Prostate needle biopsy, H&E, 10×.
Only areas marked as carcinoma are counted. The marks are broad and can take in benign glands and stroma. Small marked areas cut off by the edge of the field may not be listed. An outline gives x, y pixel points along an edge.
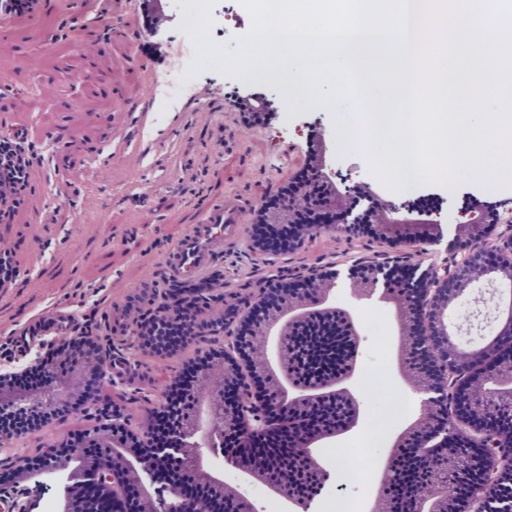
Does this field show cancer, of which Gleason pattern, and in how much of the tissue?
Yes: adenocarcinoma of the prostate, Gleason pattern 4.
Pattern 4 in about 60% of the tissue.
Pattern 4:
511,199 464,190 452,223 441,192 382,214 334,178 307,125 243,210 254,202 254,249 230,275 173,283 113,334 47,346 0,380 0,492 61,464 66,511 253,511 238,468 312,510 317,445 345,435 370,337 350,304 377,302 416,413 366,511 511,511